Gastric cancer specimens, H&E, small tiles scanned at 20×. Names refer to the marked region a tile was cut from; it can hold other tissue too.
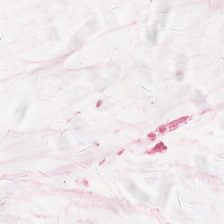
Tissue class: mucus.
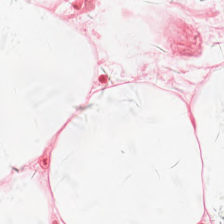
Tissue class: adipose tissue.
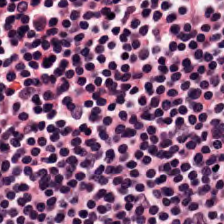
Tissue class: lymphocyte aggregate.
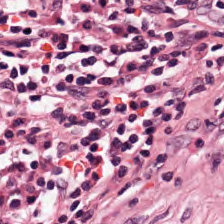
Tissue class: lymphocyte aggregate.